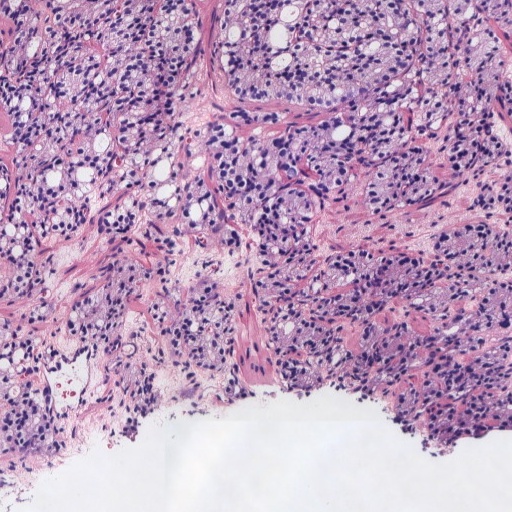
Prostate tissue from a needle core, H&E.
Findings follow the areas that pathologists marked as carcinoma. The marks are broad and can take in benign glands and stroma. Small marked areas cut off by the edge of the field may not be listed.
Prostatic adenocarcinoma, Gleason pattern 4 in nearly all of the tissue.
Cribriform pattern: absent.